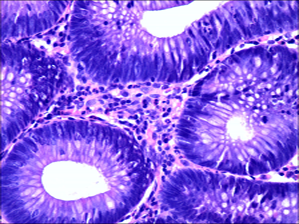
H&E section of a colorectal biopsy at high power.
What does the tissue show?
Low-grade dysplasia (intraepithelial neoplasia).